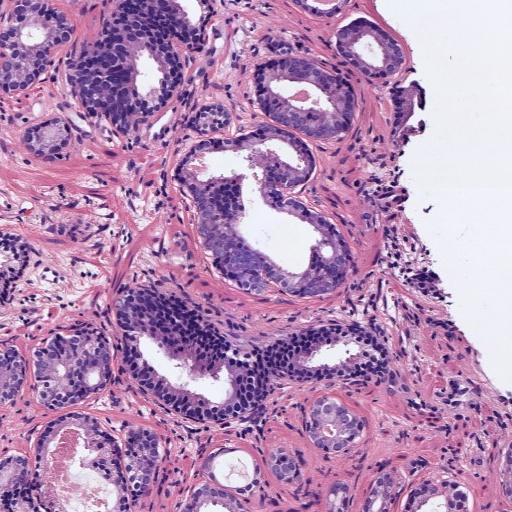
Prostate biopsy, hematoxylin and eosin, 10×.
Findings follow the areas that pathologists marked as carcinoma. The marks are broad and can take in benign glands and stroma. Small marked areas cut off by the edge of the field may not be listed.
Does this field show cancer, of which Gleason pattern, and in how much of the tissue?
Yes: adenocarcinoma of the prostate, Gleason pattern 3.
Pattern 3 in about 10% of the tissue.